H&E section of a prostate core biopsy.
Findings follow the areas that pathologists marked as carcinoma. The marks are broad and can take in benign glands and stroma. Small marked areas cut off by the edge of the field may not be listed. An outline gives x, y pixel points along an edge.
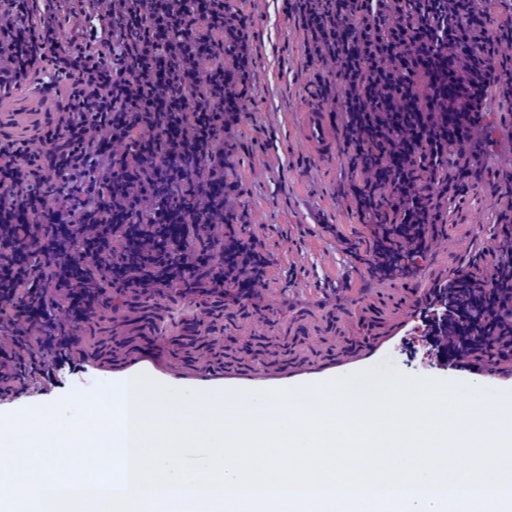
Adenocarcinoma, Gleason pattern 5 in about 75% of the tissue.
Pattern 5:
(259, 0) (61, 0) (134, 95) (47, 87) (0, 124) (0, 406) (69, 378) (160, 374) (279, 298)
(295, 0) (338, 206) (378, 261) (418, 275) (450, 249) (454, 186) (511, 149) (511, 0)
(454, 304) (446, 320) (448, 348) (453, 356) (466, 364) (511, 374) (511, 295) (490, 292)